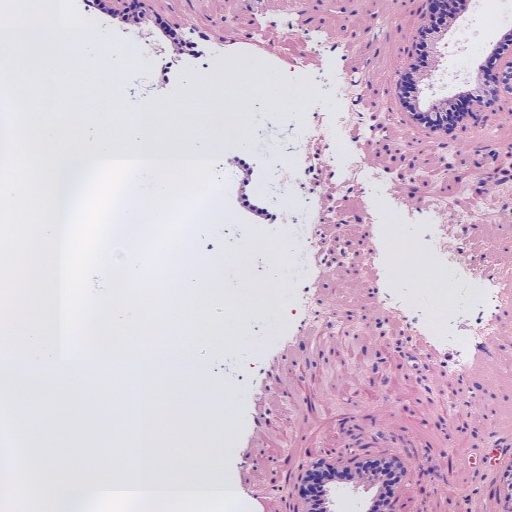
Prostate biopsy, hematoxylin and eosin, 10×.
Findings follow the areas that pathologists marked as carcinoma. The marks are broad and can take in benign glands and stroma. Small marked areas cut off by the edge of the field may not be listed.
Benign prostatic tissue; no carcinoma.